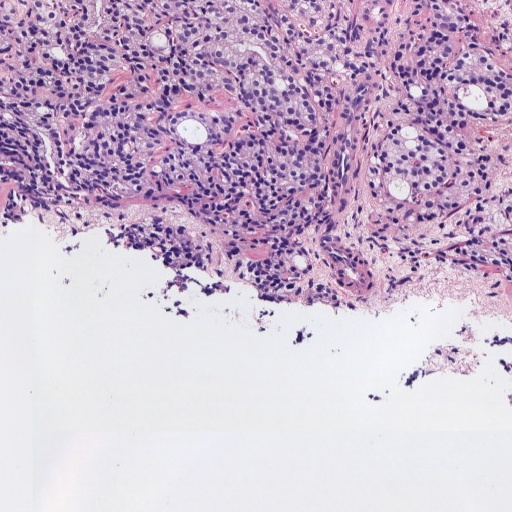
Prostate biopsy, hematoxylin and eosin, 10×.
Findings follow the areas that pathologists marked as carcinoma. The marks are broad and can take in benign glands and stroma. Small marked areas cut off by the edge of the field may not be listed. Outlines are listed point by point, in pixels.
Diagnosis: adenocarcinoma of the prostate
Gleason pattern 4: about 90% of the tissue
Pattern 4:
0,0 0,226 97,201 269,260 294,295 373,265 511,294 511,0